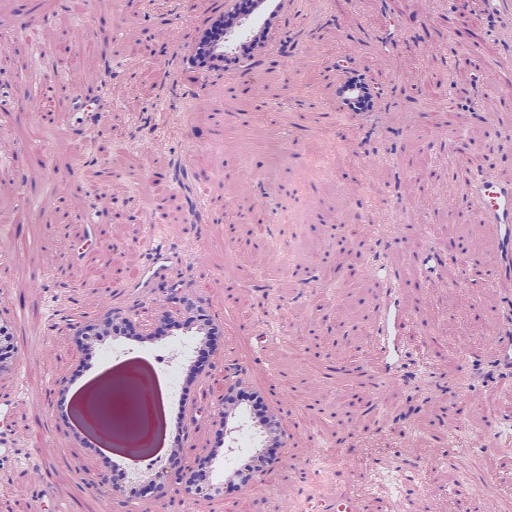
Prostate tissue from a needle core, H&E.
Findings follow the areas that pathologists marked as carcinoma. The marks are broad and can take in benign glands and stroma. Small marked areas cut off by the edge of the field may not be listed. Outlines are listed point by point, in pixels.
Benign prostatic tissue; no carcinoma.